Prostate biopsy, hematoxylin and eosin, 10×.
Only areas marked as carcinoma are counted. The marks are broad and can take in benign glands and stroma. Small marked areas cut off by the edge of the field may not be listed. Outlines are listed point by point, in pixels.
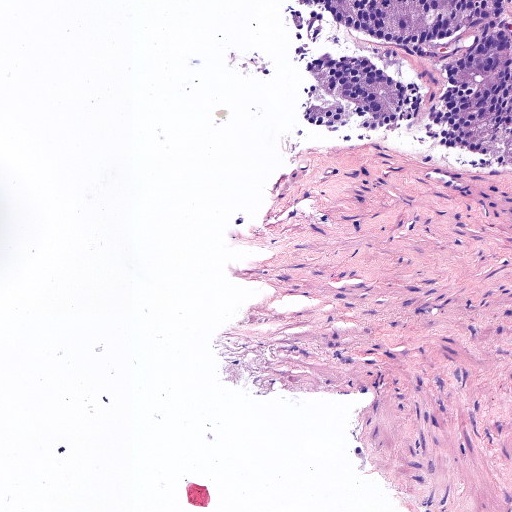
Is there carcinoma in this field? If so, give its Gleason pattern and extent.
Yes: adenocarcinoma of the prostate, Gleason pattern 4.
Pattern 4 in about 15% of the tissue.
Pattern 4:
334,0 360,27 419,50 441,83 451,134 511,163 511,0